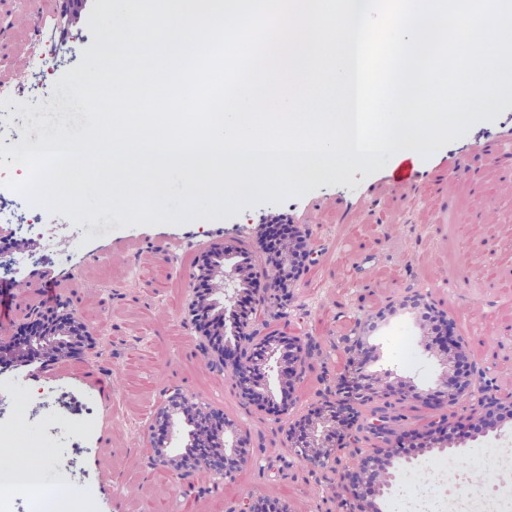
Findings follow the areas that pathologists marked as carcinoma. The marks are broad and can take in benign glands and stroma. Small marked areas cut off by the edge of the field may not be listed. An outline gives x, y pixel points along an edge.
Prostate needle biopsy, H&E, 10×.
Benign prostatic tissue; no carcinoma.